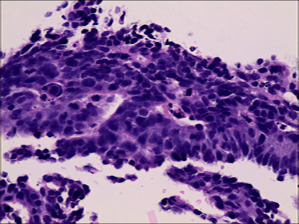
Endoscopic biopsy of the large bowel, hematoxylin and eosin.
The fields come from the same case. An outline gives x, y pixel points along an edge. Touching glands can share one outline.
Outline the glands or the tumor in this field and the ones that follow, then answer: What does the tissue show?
Tumor in the picture above:
(0, 67) (0, 136) (55, 138) (52, 150) (22, 145) (6, 152) (11, 163) (94, 152) (116, 168) (127, 162) (146, 170) (165, 160) (247, 157) (271, 166) (278, 180) (298, 175) (298, 81) (289, 82) (276, 62) (260, 58) (229, 70) (218, 57) (170, 41) (164, 50) (152, 34) (169, 29) (148, 24) (100, 35) (84, 29) (72, 50) (69, 30) (48, 28) (43, 37) (36, 30)
(88, 186) (57, 173) (44, 175) (46, 183) (38, 190) (26, 183) (26, 176) (11, 184) (0, 180) (0, 223) (75, 223) (82, 214) (77, 204)
(63, 26) (66, 27) (70, 25) (72, 27) (86, 25) (91, 20) (94, 24) (96, 24) (94, 13) (95, 9) (93, 6) (98, 4) (101, 0) (77, 0) (74, 8) (68, 14) (67, 20) (63, 23)
(159, 202) (160, 206) (165, 210) (170, 210) (176, 212) (180, 212) (183, 210) (188, 210) (193, 212) (203, 219) (209, 220) (212, 223) (216, 223) (217, 220) (216, 217) (212, 215) (207, 215) (201, 212) (190, 204) (184, 202) (179, 196) (170, 196) (164, 198)
(167, 171) (172, 179) (204, 190) (210, 203) (240, 223) (280, 223) (267, 214) (269, 211) (276, 212) (278, 204) (263, 199) (258, 190) (248, 183) (193, 165) (181, 168) (172, 166)
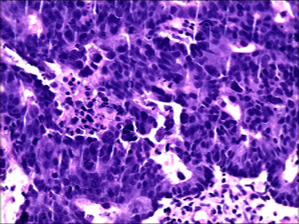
Tumor in the picture above:
(0, 0) (0, 48) (46, 79) (47, 62) (98, 69) (99, 107) (125, 118) (71, 138) (55, 93) (0, 63) (0, 223) (141, 223) (161, 198) (212, 185) (211, 164) (265, 170) (272, 198) (298, 206) (298, 0)
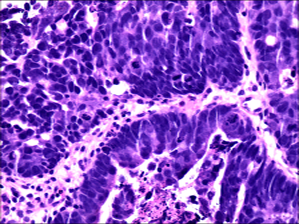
Tumor in the picture above:
(0, 171) (30, 177) (67, 157) (105, 117) (105, 85) (199, 93) (209, 77) (232, 90) (239, 0) (0, 0)
(298, 189) (265, 162) (251, 121) (217, 105) (123, 125) (83, 174) (82, 203) (51, 223) (298, 223)
(254, 0) (249, 32) (258, 71) (272, 90) (271, 129) (298, 169) (298, 0)
Adenocarcinoma.